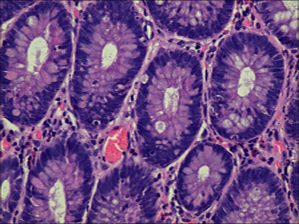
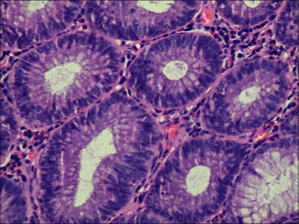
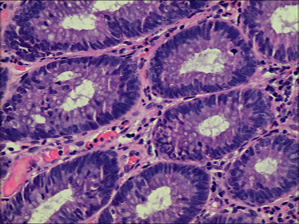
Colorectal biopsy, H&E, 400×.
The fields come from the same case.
This is low-grade intraepithelial neoplasia.